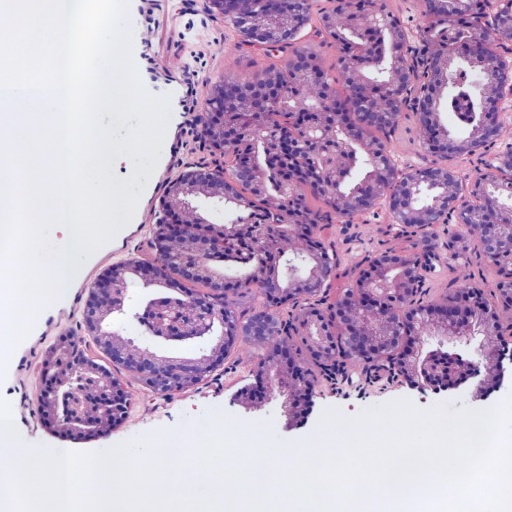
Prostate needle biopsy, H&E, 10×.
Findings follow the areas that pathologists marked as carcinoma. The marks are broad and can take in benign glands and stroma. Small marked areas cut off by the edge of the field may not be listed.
Adenocarcinoma of the prostate, Gleason pattern 3 in about 85% of the tissue.